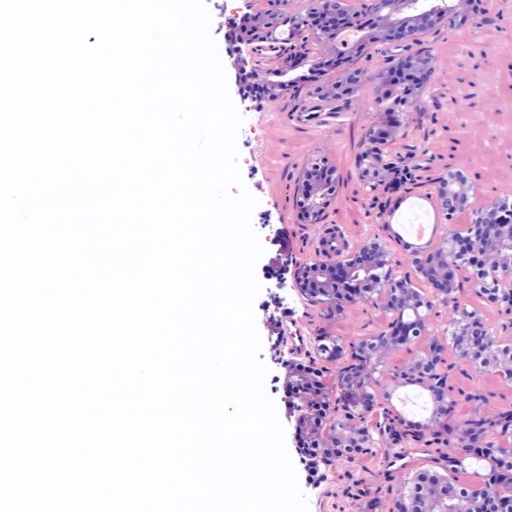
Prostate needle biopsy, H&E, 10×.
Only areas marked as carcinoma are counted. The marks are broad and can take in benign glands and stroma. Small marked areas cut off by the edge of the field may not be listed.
Diagnosis: adenocarcinoma of the prostate
Gleason pattern 4: about 90% of the tissue
No cribriform glands.